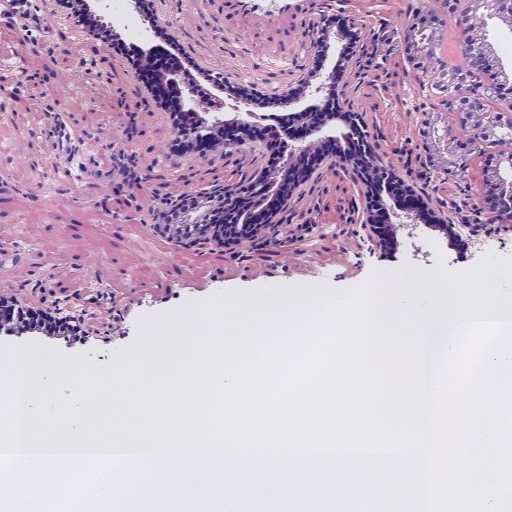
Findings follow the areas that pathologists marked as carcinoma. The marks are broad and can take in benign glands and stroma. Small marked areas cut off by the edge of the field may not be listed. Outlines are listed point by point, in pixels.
Prostate needle biopsy, H&E, 10×.
Adenocarcinoma of the prostate, Gleason pattern 3 in about 10% of the tissue.
Pattern 3:
414,0 401,40 413,76 438,99 420,118 421,167 434,179 463,182 477,163 485,208 492,219 507,223 511,66 491,40 491,26 502,25 511,35 511,0